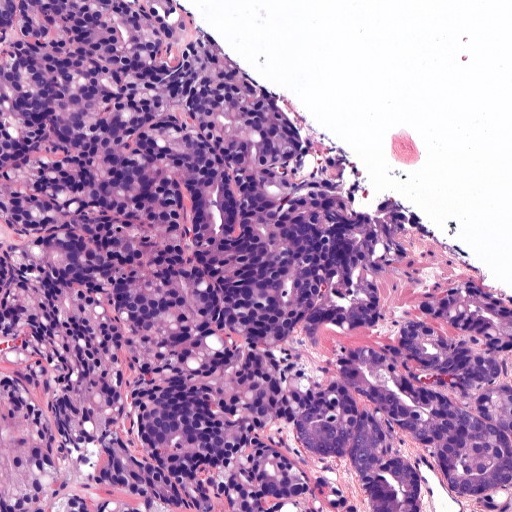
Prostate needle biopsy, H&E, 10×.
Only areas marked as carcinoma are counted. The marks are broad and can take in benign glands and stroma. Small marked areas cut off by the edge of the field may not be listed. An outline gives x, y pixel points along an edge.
Diagnosis: adenocarcinoma
Gleason pattern 4: about 45% of the tissue
Pattern 4:
0,0 0,35 15,24 19,40 0,62 0,177 62,146 24,186 0,181 0,235 42,235 52,279 103,297 133,372 199,385 301,330 374,329 351,327 401,238 333,187 289,189 298,134 213,43 190,35 159,64 169,29 141,0